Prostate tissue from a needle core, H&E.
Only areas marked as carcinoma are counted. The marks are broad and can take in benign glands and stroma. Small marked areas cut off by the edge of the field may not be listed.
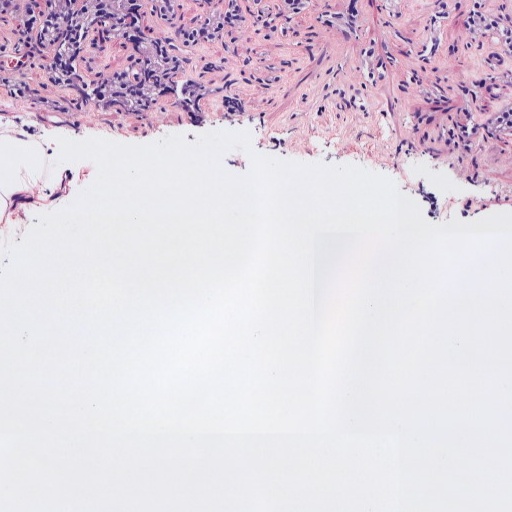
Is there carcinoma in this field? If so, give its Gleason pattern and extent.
Yes: adenocarcinoma of the prostate, Gleason pattern 4.
Pattern 4 in about 90% of the tissue.
Cribriform pattern: absent.